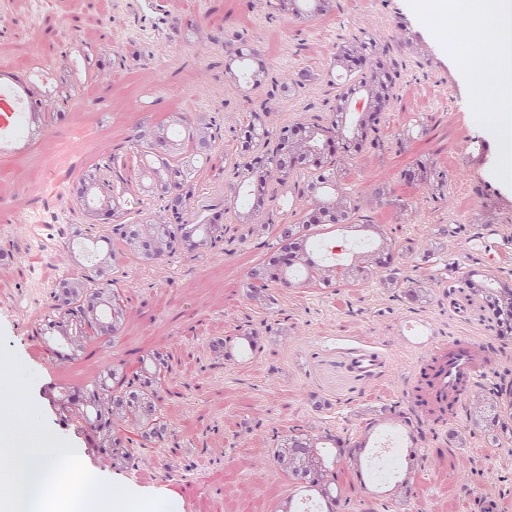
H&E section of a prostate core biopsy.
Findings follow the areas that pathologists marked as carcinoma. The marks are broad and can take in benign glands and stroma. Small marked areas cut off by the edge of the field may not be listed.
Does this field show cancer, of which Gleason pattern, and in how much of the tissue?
Yes: prostatic adenocarcinoma, Gleason pattern 4.
Pattern 4 in about 60% of the tissue.